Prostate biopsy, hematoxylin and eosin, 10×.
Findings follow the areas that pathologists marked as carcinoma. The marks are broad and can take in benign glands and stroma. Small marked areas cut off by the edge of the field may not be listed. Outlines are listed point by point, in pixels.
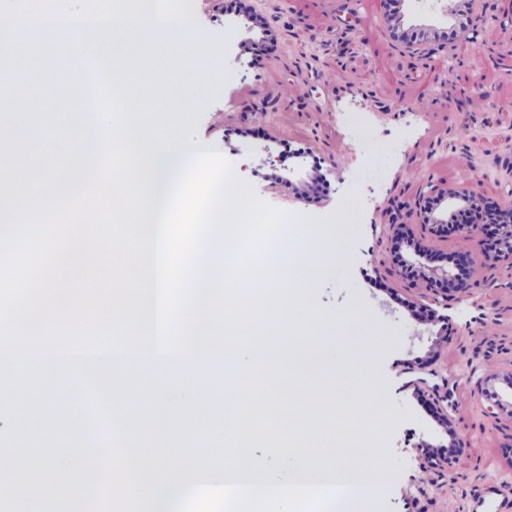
No carcinoma. Benign prostate.